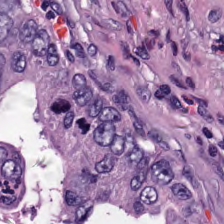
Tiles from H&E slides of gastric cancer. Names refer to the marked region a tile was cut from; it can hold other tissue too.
Tissue type: tumor epithelium.
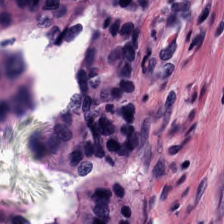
Tissue type: tumor epithelium.
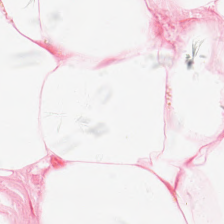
Tissue type: adipose tissue.
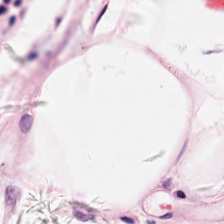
Tissue type: adipose tissue.